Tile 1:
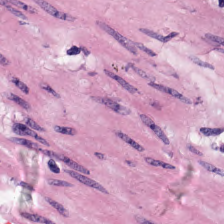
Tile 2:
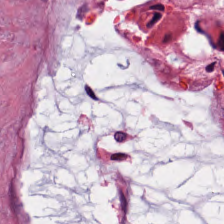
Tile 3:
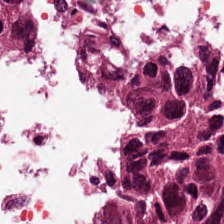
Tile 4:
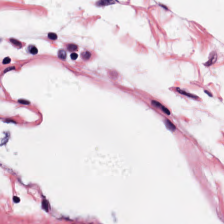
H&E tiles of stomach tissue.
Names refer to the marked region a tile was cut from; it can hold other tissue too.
Tile 1: muscle.
Tile 2: mucus.
Tile 3: tumor epithelium.
Tile 4: adipose tissue.